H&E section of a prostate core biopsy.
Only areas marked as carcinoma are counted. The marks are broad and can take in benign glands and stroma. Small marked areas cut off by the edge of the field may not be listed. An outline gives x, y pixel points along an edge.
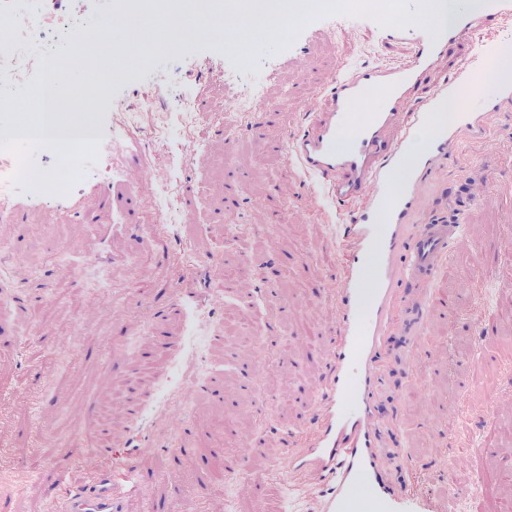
Benign prostatic tissue; no carcinoma.